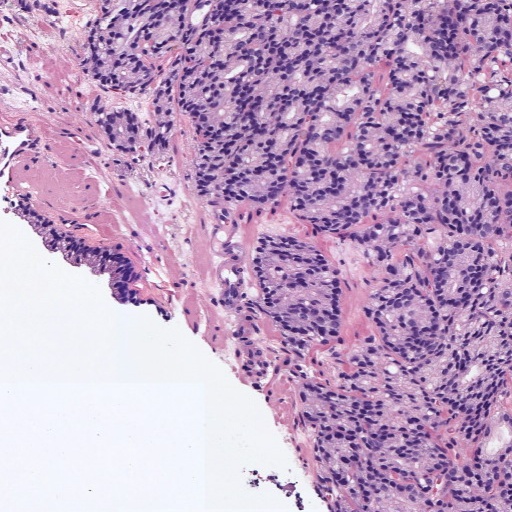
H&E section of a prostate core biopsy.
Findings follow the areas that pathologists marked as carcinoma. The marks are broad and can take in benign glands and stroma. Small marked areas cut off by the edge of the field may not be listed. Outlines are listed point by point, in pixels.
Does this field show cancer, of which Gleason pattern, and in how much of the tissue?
Yes: adenocarcinoma, Gleason pattern 4.
Pattern 4 in nearly all of the tissue.
Pattern 4:
0,0 0,216 261,397 307,488 261,470 305,505 511,511 511,0